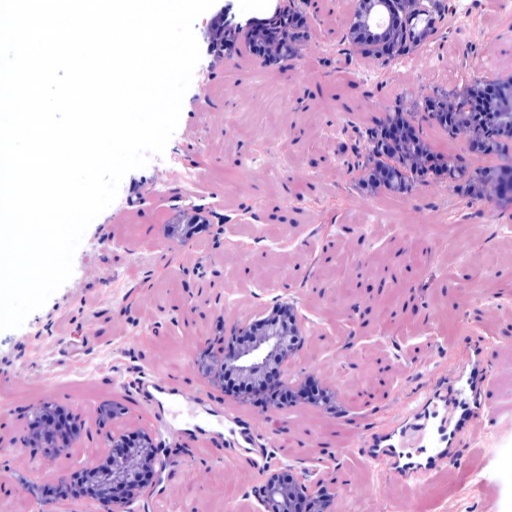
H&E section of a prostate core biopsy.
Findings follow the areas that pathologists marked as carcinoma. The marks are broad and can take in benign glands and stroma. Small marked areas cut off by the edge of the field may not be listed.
Diagnosis: adenocarcinoma of the prostate
Gleason pattern 4: about 5% of the tissue